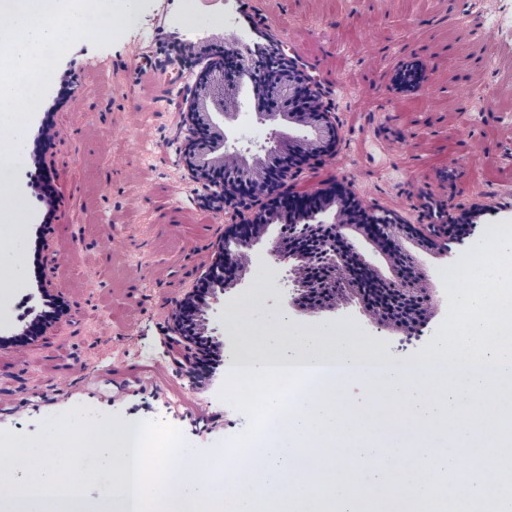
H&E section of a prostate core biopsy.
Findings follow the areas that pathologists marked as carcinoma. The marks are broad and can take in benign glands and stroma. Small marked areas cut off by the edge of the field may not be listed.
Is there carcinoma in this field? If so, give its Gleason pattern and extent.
Benign prostatic tissue; no carcinoma.